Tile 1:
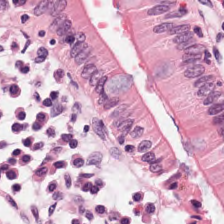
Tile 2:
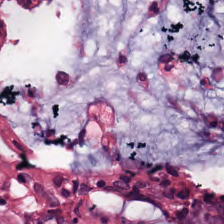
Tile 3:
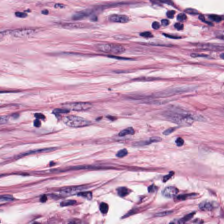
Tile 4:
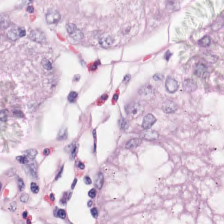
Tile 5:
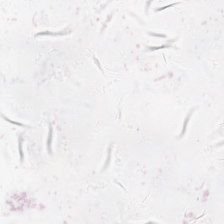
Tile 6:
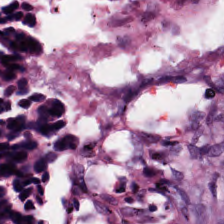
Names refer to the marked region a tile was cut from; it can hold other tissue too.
H&E tiles of stomach tissue.
Tile 1: normal gastric mucosa.
Tile 2: mucin.
Tile 3: stroma.
Tile 4: normal gastric mucosa.
Tile 5: mucin.
Tile 6: tumor epithelium.